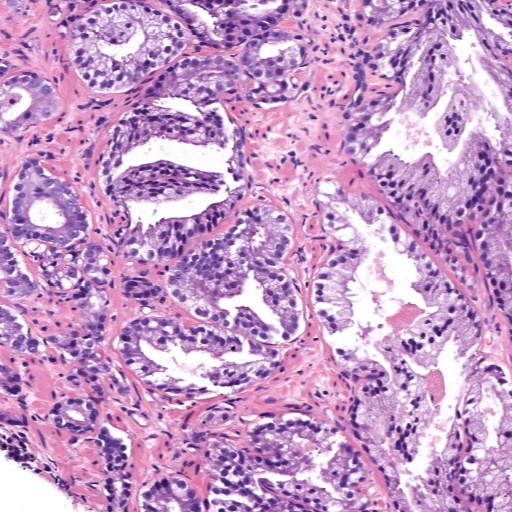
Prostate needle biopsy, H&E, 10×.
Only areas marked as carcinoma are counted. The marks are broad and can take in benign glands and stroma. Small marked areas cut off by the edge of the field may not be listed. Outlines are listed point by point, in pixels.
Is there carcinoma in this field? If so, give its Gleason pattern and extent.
Yes: adenocarcinoma of the prostate, Gleason pattern 3.
Pattern 3 in under 5% of the tissue.
Pattern 3:
(8, 74) (0, 84) (0, 128) (14, 134) (22, 158) (11, 205) (14, 239) (18, 245) (36, 239) (53, 245) (76, 245) (92, 229) (93, 216) (74, 184) (45, 168) (37, 143) (37, 126) (61, 115) (66, 103) (43, 77)